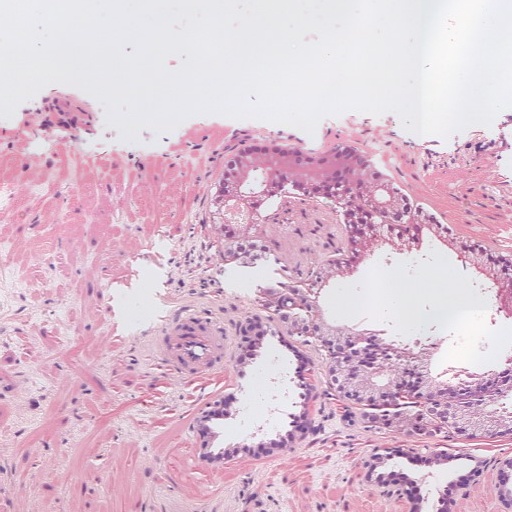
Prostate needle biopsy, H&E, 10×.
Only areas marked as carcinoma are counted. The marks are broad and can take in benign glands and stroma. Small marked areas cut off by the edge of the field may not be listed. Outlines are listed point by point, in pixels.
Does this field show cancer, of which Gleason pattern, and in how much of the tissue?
Yes: adenocarcinoma, Gleason pattern 4.
Pattern 4 in about 25% of the tissue.
Cribriform glands are present.
Pattern 4:
234,149 225,176 211,194 217,236 212,266 232,268 262,261 274,269 260,304 326,358 328,395 347,406 364,426 386,437 467,444 509,438 511,352 501,367 438,365 437,354 447,340 433,324 427,336 395,341 384,326 329,321 323,291 334,280 355,276 370,259 381,259 389,267 395,256 419,253 426,242 437,242 463,270 490,283 493,312 487,321 494,327 511,321 511,262 419,196 385,153 283,141 246,143